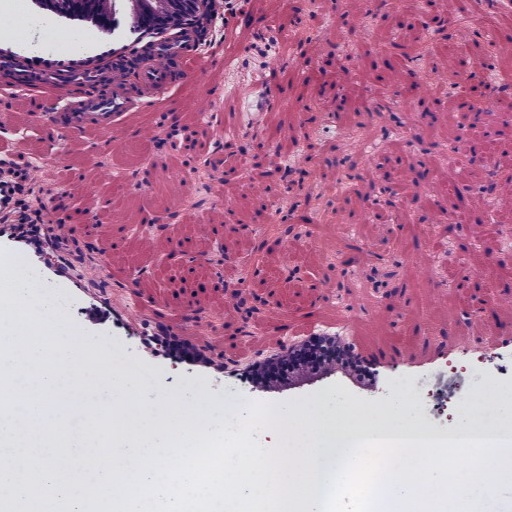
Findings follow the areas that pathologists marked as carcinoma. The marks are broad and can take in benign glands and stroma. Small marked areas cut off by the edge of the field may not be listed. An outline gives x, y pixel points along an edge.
H&E section of a prostate core biopsy.
No carcinoma. Benign prostate.